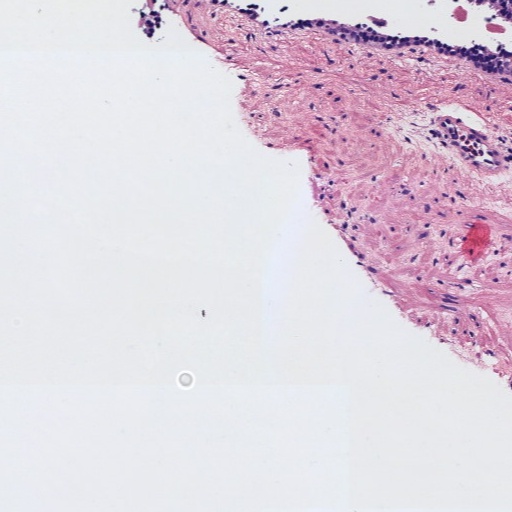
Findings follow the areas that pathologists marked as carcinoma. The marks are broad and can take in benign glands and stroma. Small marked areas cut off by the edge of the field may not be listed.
H&E section of a prostate core biopsy.
Benign prostatic tissue; no carcinoma.